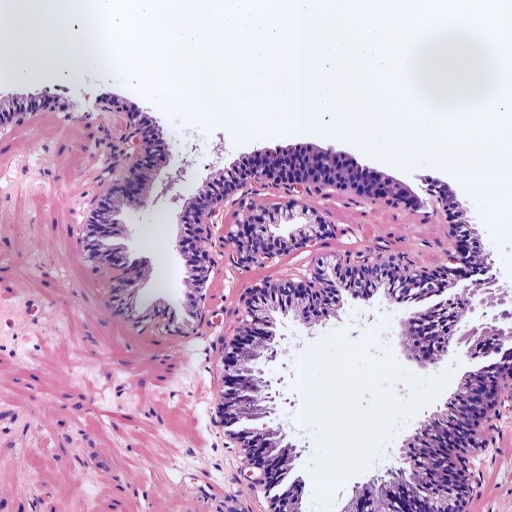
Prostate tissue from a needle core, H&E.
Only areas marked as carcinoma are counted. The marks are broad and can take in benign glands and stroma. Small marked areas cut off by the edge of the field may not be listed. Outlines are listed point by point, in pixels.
No carcinoma. Benign prostate.